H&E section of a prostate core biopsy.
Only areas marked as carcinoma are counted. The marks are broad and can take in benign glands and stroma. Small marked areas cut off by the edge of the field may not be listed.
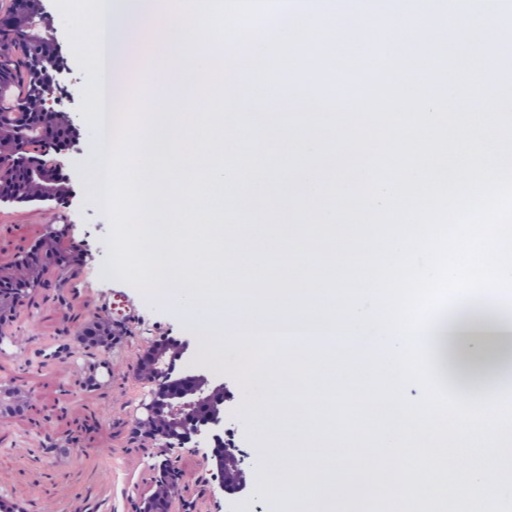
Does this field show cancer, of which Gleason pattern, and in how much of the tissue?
Yes: adenocarcinoma of the prostate, Gleason pattern 4.
Pattern 4 in about 65% of the tissue.